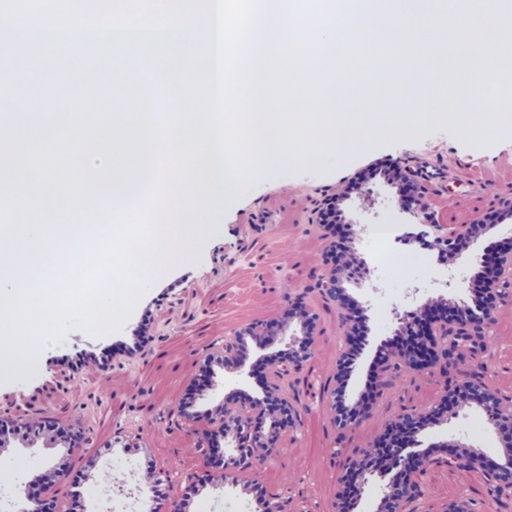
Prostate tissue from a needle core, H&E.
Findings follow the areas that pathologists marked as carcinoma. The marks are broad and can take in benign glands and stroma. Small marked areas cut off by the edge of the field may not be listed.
No carcinoma. Benign prostate.